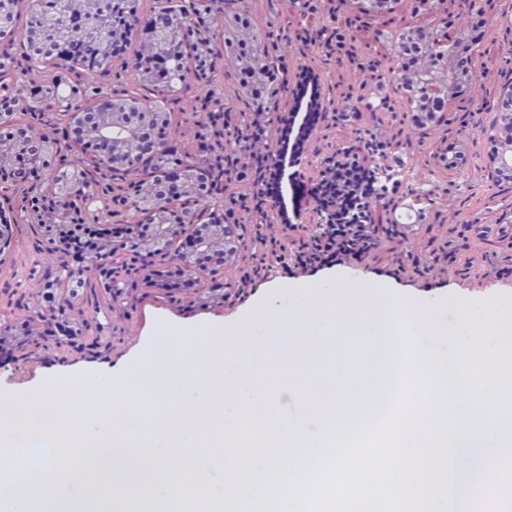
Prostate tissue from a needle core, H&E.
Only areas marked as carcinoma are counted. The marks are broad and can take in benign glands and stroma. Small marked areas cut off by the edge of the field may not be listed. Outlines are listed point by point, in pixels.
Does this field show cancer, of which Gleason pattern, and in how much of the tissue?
Yes: adenocarcinoma of the prostate, Gleason pattern 4.
Pattern 4 in nearly all of the tissue.
Pattern 4:
0,0 0,376 284,260 257,158 289,64 320,66 297,274 511,282 511,0